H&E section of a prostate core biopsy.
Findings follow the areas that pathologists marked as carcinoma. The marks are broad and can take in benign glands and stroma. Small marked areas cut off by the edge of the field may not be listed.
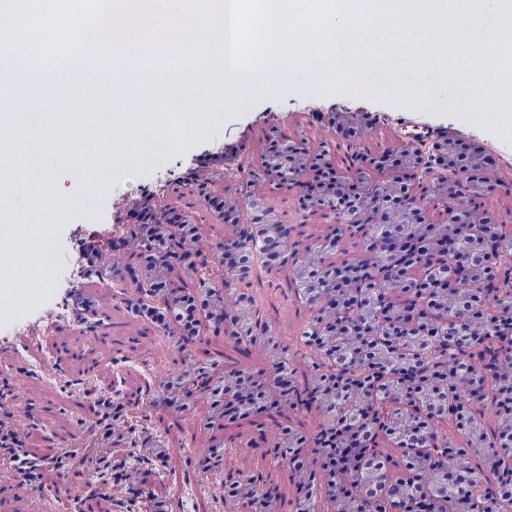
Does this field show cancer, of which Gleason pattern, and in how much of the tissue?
Yes: prostatic adenocarcinoma, Gleason pattern 5.
Pattern 5 in about 80% of the tissue.